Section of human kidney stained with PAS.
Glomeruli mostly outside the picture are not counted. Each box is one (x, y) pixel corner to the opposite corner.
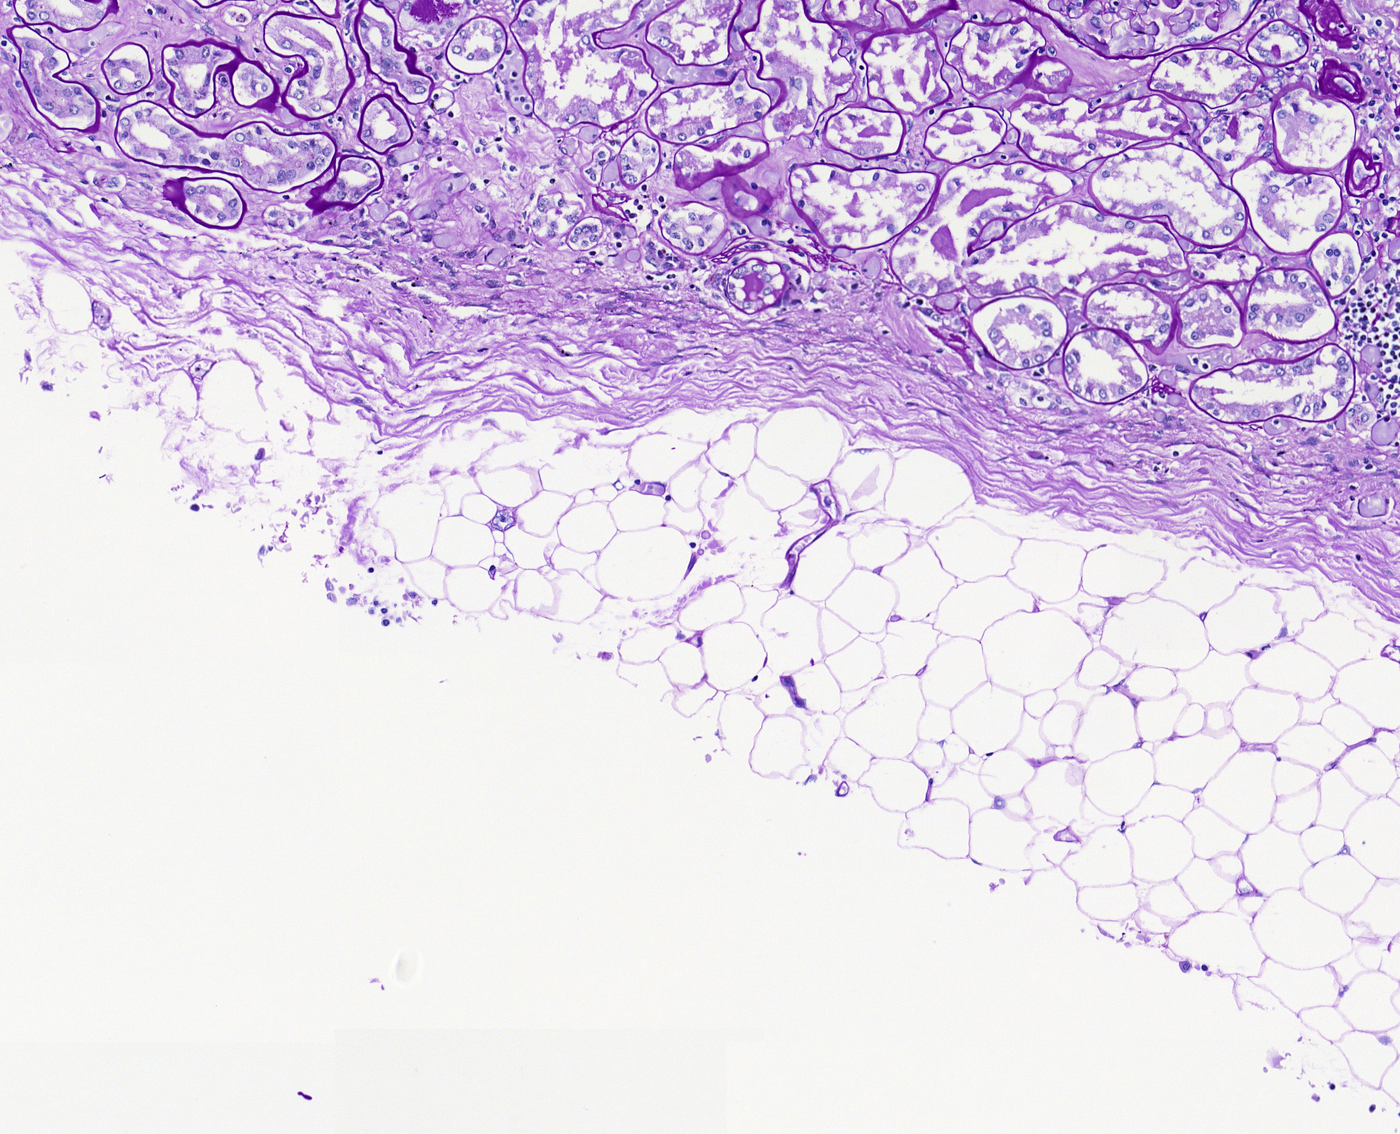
No whole glomerulus in this field.